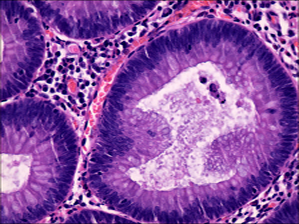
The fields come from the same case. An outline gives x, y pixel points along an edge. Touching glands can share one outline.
Colorectal mucosa, biopsy, H&E.
Epithelium in the picture above:
18,0 0,0 0,101 23,92 43,58 42,26
49,101 27,97 0,107 0,223 38,223 72,185 77,137 67,115
30,0 51,28 77,39 101,37 141,19 159,2 159,0
64,223 138,223 103,211 90,209 75,211 68,215
253,31 203,19 123,62 87,164 94,195 144,223 204,223 277,179 298,145 298,89
298,193 292,194 277,207 263,223 298,223
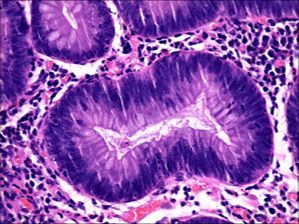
Epithelium in the picture above:
16,0 0,0 0,102 9,101 24,91 30,71 26,43 28,24 23,8
32,0 31,40 39,52 84,64 99,58 110,46 113,22 104,0
264,99 234,63 177,51 148,74 69,86 48,109 46,147 73,186 113,203 143,197 178,169 245,184 271,163
114,0 131,33 143,38 184,33 219,15 265,15 271,24 298,19 298,0
181,222 181,223 232,223 229,221 222,220 215,217 194,217 189,220
298,78 287,101 289,150 298,166
This is low-grade intraepithelial neoplasia.